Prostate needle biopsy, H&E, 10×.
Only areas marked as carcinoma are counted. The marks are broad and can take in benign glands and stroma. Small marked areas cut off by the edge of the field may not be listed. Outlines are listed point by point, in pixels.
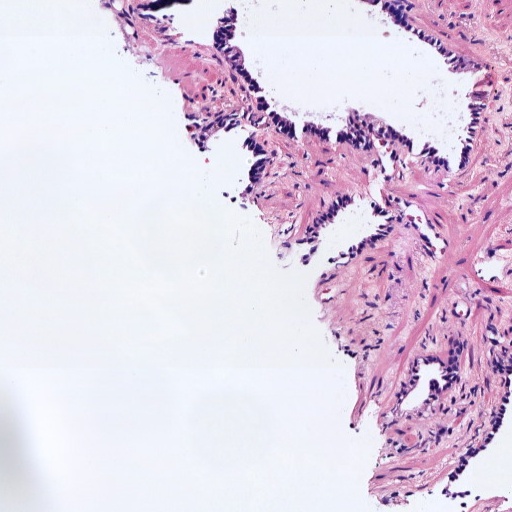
No carcinoma. Benign prostate.